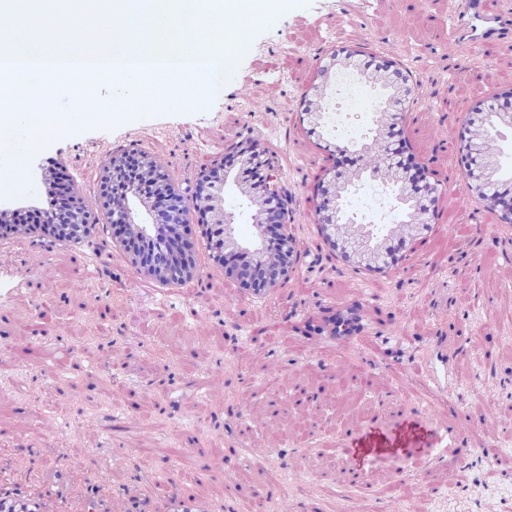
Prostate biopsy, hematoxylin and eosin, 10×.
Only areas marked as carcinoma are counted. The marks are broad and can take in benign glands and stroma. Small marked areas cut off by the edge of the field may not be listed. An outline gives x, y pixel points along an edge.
Benign prostatic tissue; no carcinoma.